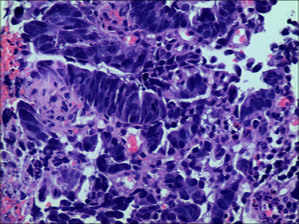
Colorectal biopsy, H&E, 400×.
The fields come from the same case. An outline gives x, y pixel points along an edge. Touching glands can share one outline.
Tumor in the picture above:
20,101 18,103 18,112 23,128 33,131 46,143 44,148 45,155 41,158 44,165 46,165 52,152 56,149 60,149 61,144 56,139 49,138 42,131 42,125 34,117 35,110 27,103
24,23 22,37 33,43 36,52 59,53 93,65 104,62 134,77 127,81 71,64 34,62 41,73 56,75 70,83 84,102 93,104 106,117 138,128 150,151 160,143 163,125 169,128 178,122 182,124 167,136 176,148 193,137 204,99 166,103 160,94 171,85 171,75 179,67 197,63 193,55 173,55 156,47 114,41 68,4 55,4 39,21
108,132 101,133 102,147 105,152 97,160 97,165 100,171 99,175 97,177 89,177 90,191 86,201 84,203 75,203 72,206 60,205 56,207 48,207 46,209 49,212 48,217 51,220 55,221 56,223 82,223 78,219 70,218 64,213 59,213 57,211 61,209 64,211 81,211 93,214 100,223 122,223 116,219 122,216 121,211 128,205 132,197 118,196 116,190 112,186 108,190 106,188 107,180 105,177 108,174 114,173 118,170 124,168 128,169 130,166 128,164 117,163 110,165 105,162 105,158 109,156 115,160 123,159 122,145 118,143 116,139
126,4 135,21 149,32 180,25 209,41 227,32 241,12 239,0 130,0
204,192 197,185 194,178 167,174 164,179 170,188 183,198 192,196 194,201 179,202 172,208 163,209 158,205 134,209 127,222 139,223 143,219 150,219 151,223 189,223 199,215 198,206 204,201
208,142 205,143 200,149 195,148 182,161 182,165 186,172 190,172 192,170 197,172 200,171 201,161 208,156 210,150 210,144
241,175 239,175 233,183 217,193 214,203 210,209 211,223 223,223 223,212 232,202 237,185 242,178
283,68 278,67 263,72 263,78 270,85 270,87 267,89 260,89 255,94 248,96 245,99 240,110 241,123 247,114 262,107 270,106 274,88 278,84 278,81 284,76
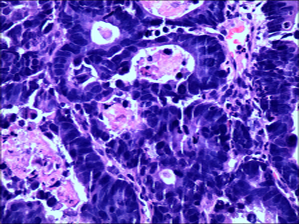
Tumor in the picture above:
0,0 0,127 20,116 58,137 87,196 79,223 139,223 132,183 111,175 91,135 138,169 156,198 152,223 222,223 261,205 298,223 263,162 222,170 227,116 204,96 229,70 223,37 204,28 223,21 226,0 173,19 139,0
0,164 0,223 55,223 52,215 45,216 40,201 44,199 52,209 58,209 61,204 55,197 38,188 35,176 19,178 5,164
236,121 234,127 234,144 236,147 235,153 250,153 251,151 249,148 251,146 251,137 249,134 249,128 241,122
273,40 270,47 261,47 252,54 257,61 252,71 255,103 271,122 266,126 269,139 265,144 269,161 280,179 298,195 291,118 298,102 298,46 292,41
267,0 261,10 268,20 268,31 290,30 294,23 295,15 298,12 298,0
The findings are those of colorectal adenocarcinoma.